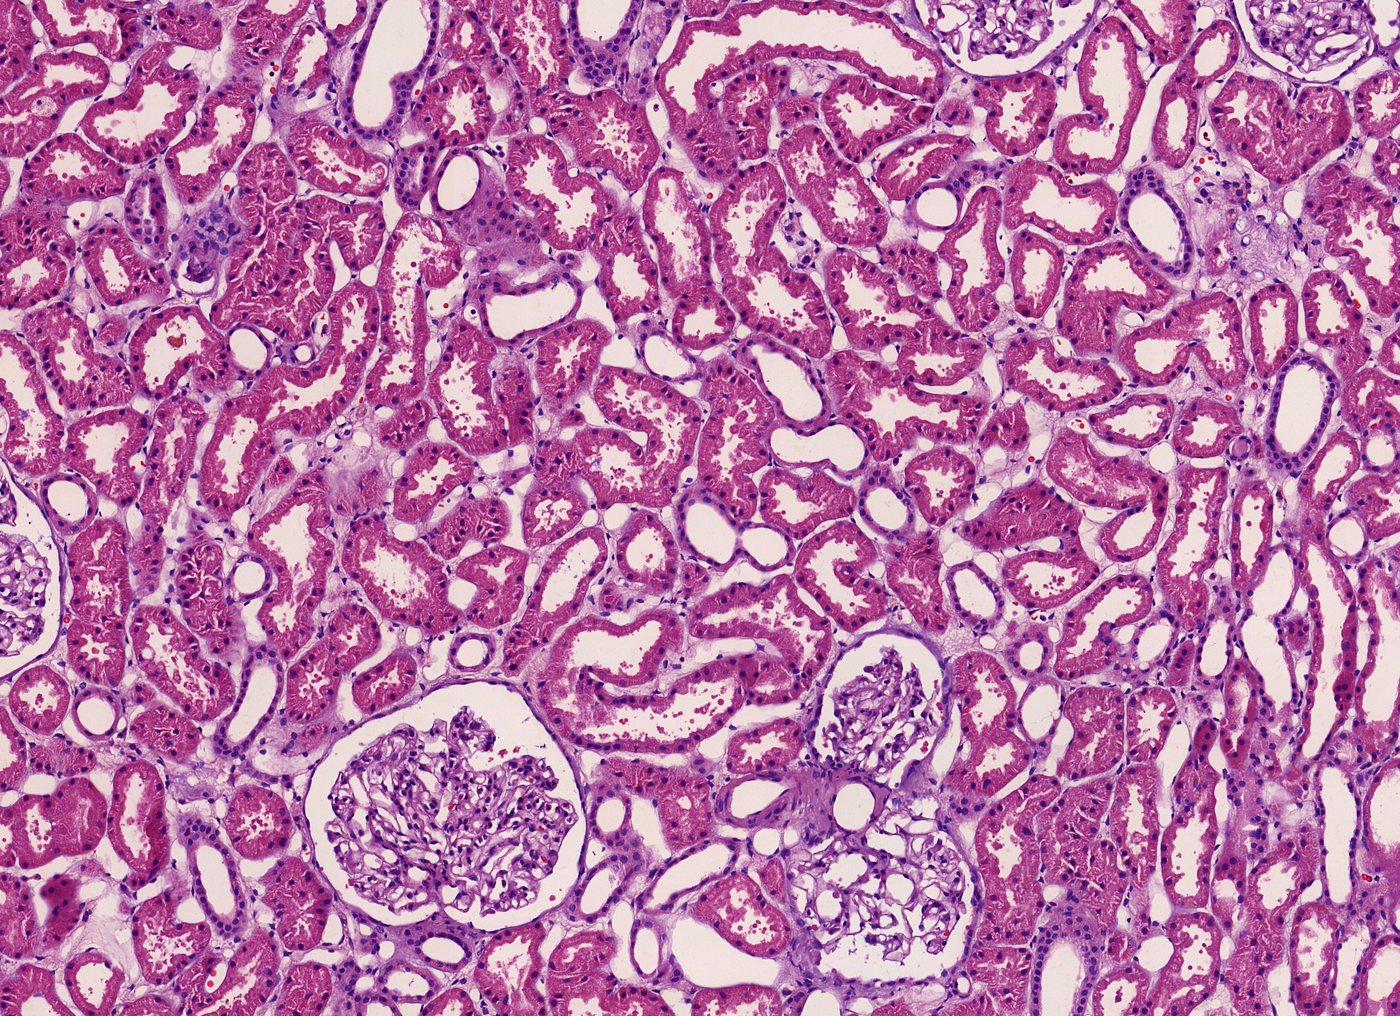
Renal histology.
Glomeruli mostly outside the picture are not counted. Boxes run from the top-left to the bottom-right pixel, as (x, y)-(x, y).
4 glomeruli, none sclerosed.
Normal:
- (0, 445)-(75, 681) (cut by the edge)
- (302, 673)-(593, 938)
- (786, 825)-(974, 993)
- (813, 622)-(949, 788)